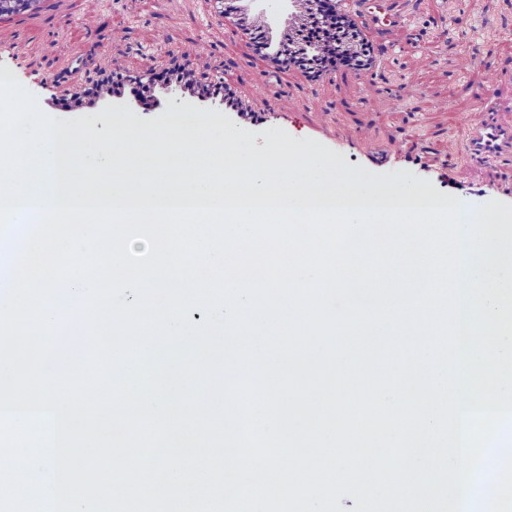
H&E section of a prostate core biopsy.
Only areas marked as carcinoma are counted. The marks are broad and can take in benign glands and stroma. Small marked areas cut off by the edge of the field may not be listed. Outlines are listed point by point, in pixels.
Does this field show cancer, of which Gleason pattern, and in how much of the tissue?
No carcinoma. Benign prostate.